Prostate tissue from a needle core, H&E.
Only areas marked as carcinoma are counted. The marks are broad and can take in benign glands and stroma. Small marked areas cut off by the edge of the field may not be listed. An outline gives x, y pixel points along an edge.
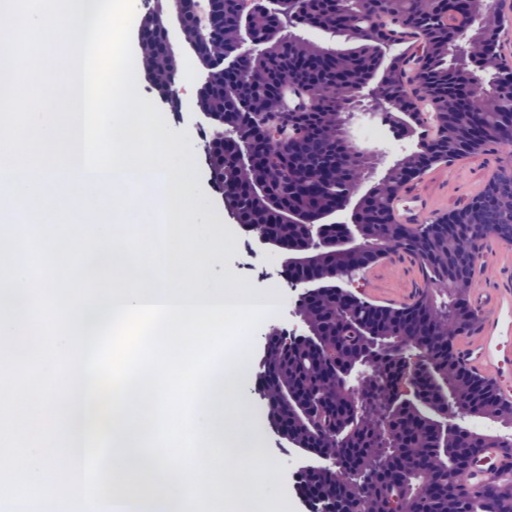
Prostatic adenocarcinoma, Gleason pattern 4 in nearly all of the tissue.
No cribriform glands.
Pattern 4:
176,0 229,212 307,250 293,282 345,281 262,348 265,420 319,459 302,508 511,511 511,398 463,347 486,235 511,251 509,0